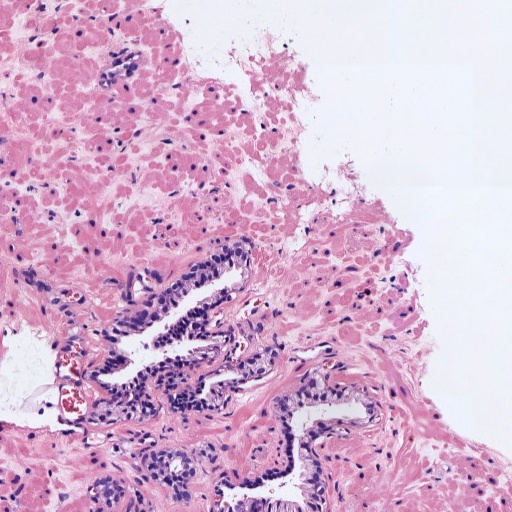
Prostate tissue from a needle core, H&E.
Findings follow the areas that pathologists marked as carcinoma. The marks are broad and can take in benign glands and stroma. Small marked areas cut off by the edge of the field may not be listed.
Benign prostatic tissue; no carcinoma.